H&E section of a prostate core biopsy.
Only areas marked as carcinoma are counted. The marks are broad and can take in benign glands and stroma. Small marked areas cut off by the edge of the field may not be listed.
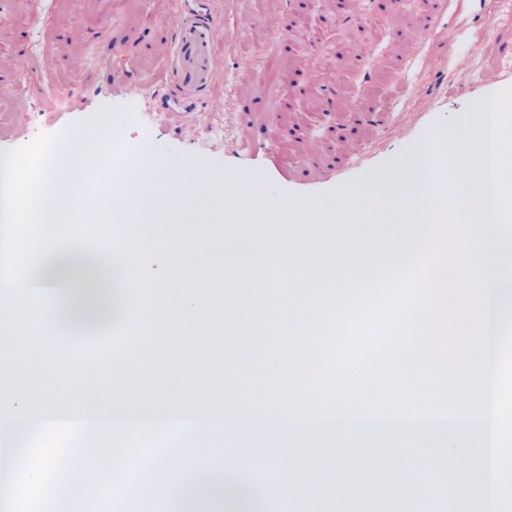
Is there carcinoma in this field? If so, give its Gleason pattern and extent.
Benign prostatic tissue; no carcinoma.